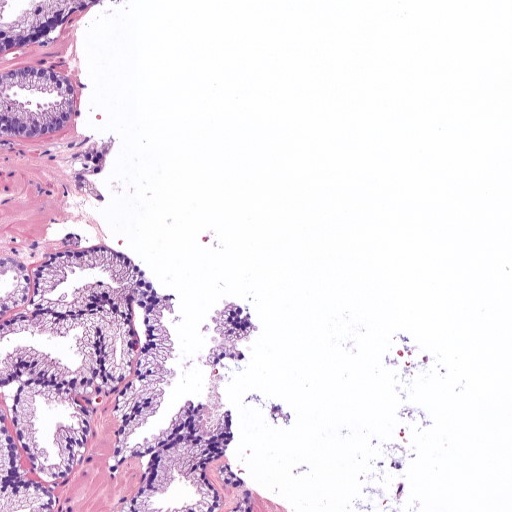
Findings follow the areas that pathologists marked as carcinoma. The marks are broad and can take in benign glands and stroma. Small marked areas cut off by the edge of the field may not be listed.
Prostate needle biopsy, H&E, 10×.
Adenocarcinoma, Gleason pattern 3 in nearly all of the tissue.